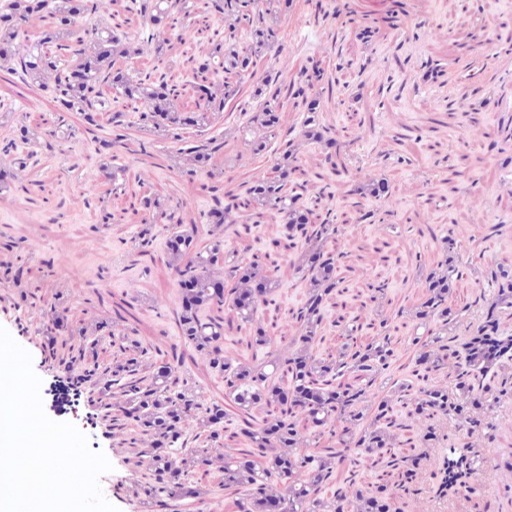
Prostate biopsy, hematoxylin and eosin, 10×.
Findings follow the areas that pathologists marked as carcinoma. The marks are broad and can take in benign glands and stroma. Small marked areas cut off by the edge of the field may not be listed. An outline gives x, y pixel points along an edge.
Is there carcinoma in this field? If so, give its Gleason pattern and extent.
Yes: adenocarcinoma, Gleason pattern 5.
Pattern 5 in about 90% of the tissue.
Pattern 5:
0,0 0,323 99,432 125,511 511,511 511,231 324,14